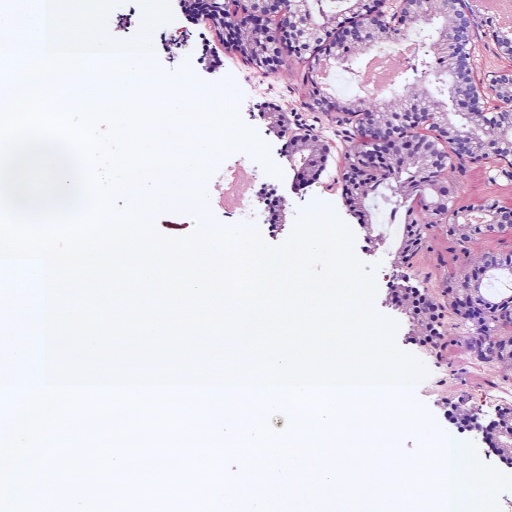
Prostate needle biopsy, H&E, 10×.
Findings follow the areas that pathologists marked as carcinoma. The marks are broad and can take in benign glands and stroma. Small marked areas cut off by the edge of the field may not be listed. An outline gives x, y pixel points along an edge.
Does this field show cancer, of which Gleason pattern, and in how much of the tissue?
Yes: adenocarcinoma of the prostate, Gleason pattern 4.
Pattern 4 in about 10% of the tissue.
Pattern 4:
511,255 504,261 492,261 480,280 467,285 455,322 461,347 461,386 474,403 494,460 511,470 511,291 502,296 487,296 485,279 490,273 507,273 511,277